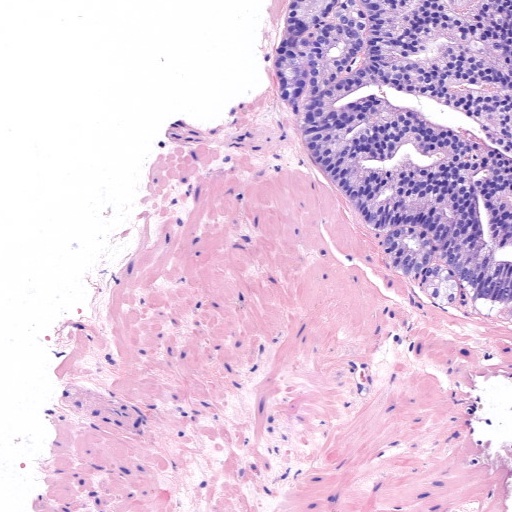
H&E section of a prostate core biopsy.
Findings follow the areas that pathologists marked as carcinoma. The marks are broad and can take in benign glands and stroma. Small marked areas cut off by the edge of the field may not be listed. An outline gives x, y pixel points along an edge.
Diagnosis: prostatic adenocarcinoma
Gleason pattern 4: about 30% of the tissue
Cribriform glands are present.
Pattern 4:
288,0 276,79 328,179 418,305 511,320 511,0